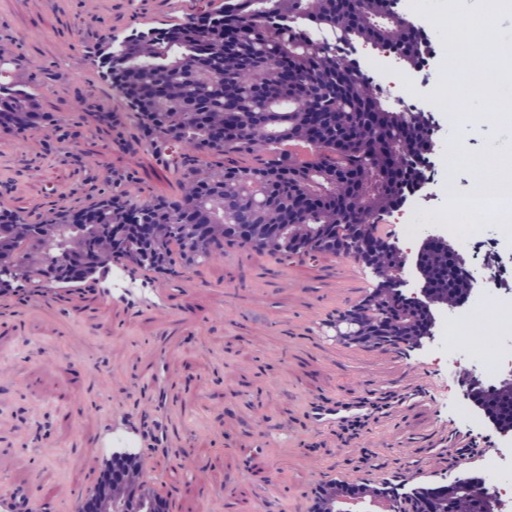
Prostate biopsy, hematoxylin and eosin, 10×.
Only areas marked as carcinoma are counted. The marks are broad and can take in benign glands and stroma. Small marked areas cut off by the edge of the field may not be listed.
Diagnosis: adenocarcinoma of the prostate
Gleason pattern 4: about 40% of the tissue
Cribriform glands are present.